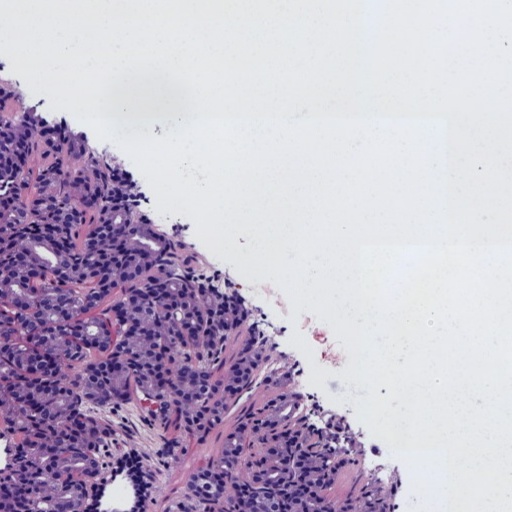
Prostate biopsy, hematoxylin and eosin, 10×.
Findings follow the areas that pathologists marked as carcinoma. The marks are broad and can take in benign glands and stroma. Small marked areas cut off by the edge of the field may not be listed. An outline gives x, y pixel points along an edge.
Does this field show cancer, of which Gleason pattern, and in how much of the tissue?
Yes: adenocarcinoma, Gleason pattern 4.
Pattern 4 in about 85% of the tissue.
Pattern 4:
32,118 0,203 0,511 81,511 120,446 164,461 201,442 281,347 84,135
391,498 327,407 295,389 219,438 196,464 173,511 391,511